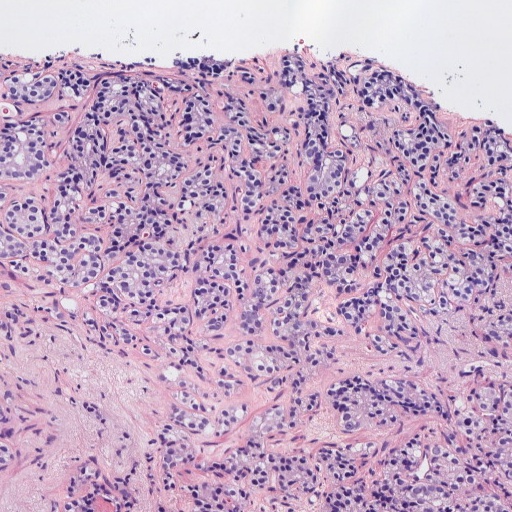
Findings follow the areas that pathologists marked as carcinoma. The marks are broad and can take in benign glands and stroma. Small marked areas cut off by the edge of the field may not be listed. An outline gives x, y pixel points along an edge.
Prostate needle biopsy, H&E, 10×.
Adenocarcinoma, Gleason pattern 4 in nearly all of the tissue.
Pattern 4:
0,91 0,511 511,511 511,165 362,66